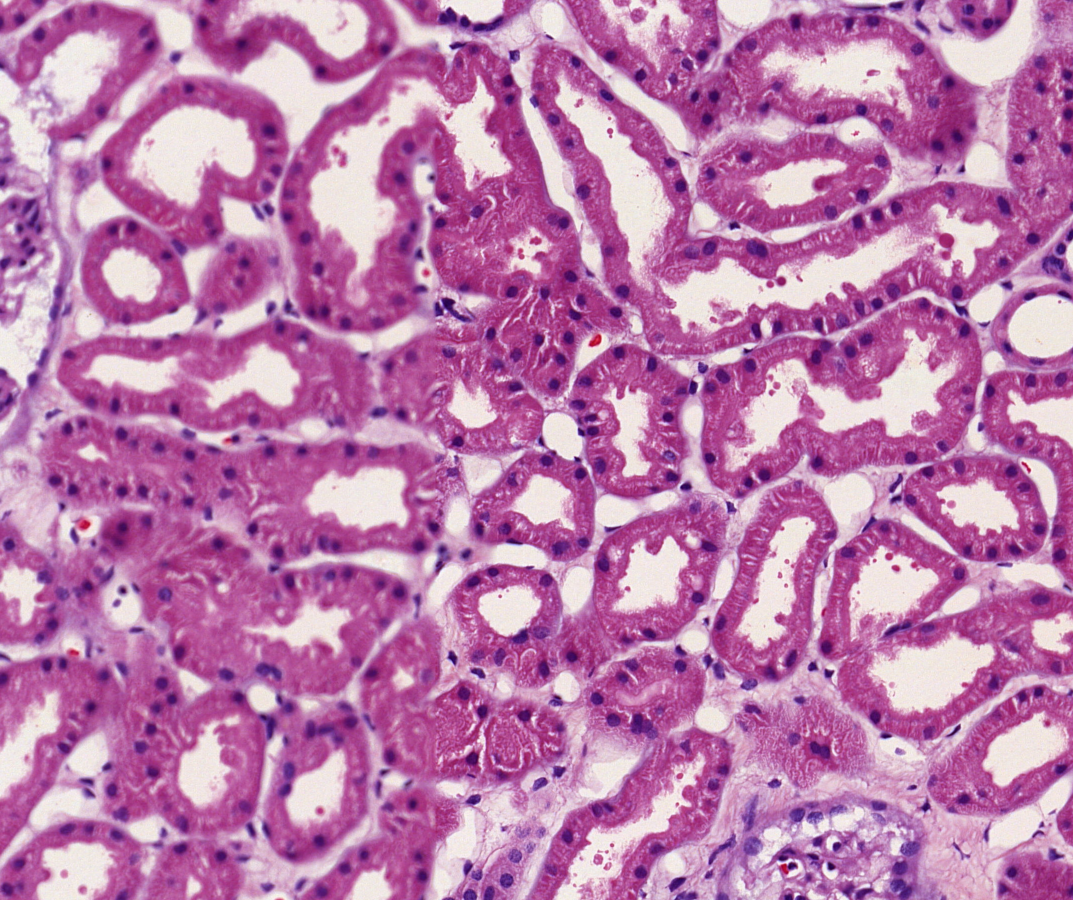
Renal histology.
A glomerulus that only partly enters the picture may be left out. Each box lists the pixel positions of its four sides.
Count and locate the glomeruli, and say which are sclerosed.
None lies fully inside this field.